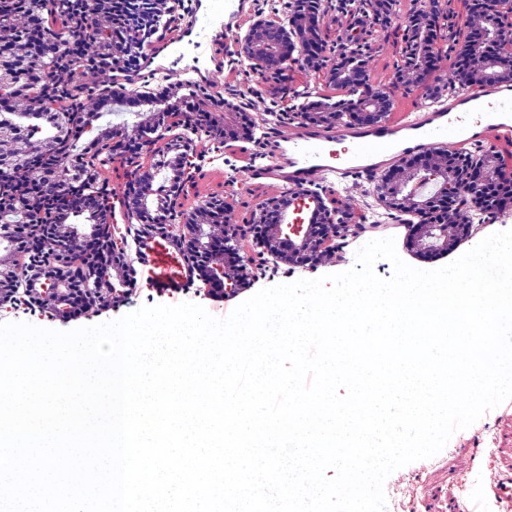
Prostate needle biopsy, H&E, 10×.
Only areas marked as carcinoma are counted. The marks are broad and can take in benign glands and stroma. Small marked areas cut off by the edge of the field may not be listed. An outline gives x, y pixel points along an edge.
Prostatic adenocarcinoma, Gleason pattern 4 in about 20% of the tissue.
Pattern 4:
30,6 0,20 0,319 71,323 134,301 142,277 113,237 109,201 56,189 71,124 48,88 64,43 51,11
454,0 463,32 449,54 446,86 451,94 469,100 511,85 511,0